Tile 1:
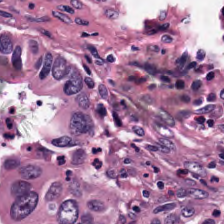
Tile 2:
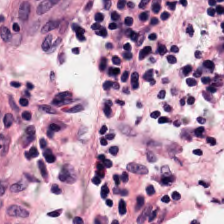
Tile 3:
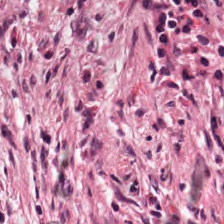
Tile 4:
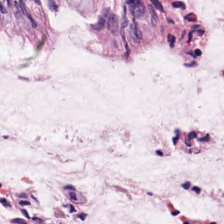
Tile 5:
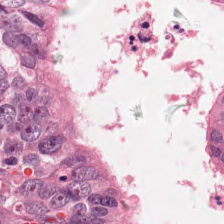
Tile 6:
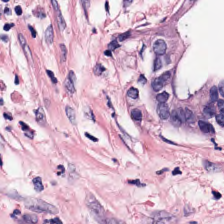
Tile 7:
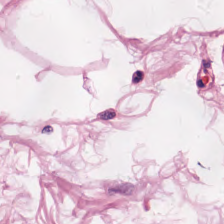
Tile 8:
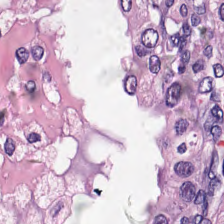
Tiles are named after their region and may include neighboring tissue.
Tiles from H&E slides of gastric cancer.
Tile 1: tumor epithelium.
Tile 2: lymphocyte aggregate.
Tile 3: stroma.
Tile 4: mucus.
Tile 5: tumor epithelium.
Tile 6: stroma.
Tile 7: adipose tissue.
Tile 8: tumor epithelium.